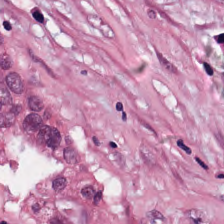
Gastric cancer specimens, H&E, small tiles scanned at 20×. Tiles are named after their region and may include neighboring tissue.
Stroma.
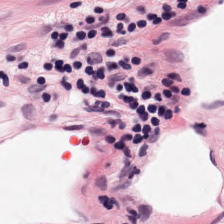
Lymphocyte aggregate.
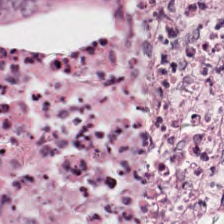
Debris.
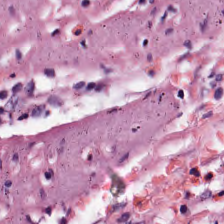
Debris.
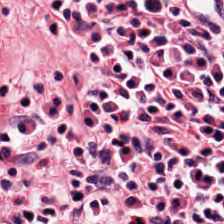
Lymphocyte aggregate.
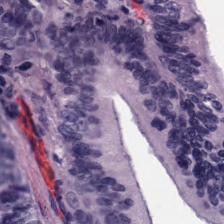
Tumor epithelium.